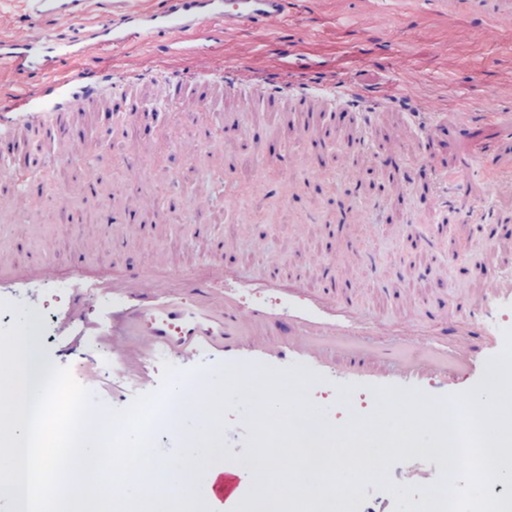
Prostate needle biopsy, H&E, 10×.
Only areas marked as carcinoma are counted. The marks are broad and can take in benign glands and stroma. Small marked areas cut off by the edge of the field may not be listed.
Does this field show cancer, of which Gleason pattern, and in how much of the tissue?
No carcinoma. Benign prostate.